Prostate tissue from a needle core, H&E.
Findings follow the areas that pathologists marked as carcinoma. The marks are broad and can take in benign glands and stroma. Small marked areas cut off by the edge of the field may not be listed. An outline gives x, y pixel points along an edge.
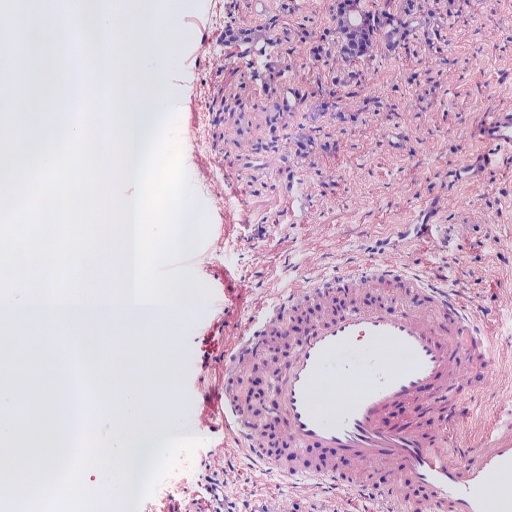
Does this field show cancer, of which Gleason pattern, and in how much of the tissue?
Yes: adenocarcinoma, Gleason pattern 5.
Pattern 5 in about 35% of the tissue.
Pattern 5:
219,0 195,65 195,109 233,260 273,267 342,201 351,158 368,140 392,154 443,138 437,179 390,233 409,252 458,193 511,155 511,98 439,106 454,69 439,35 470,0